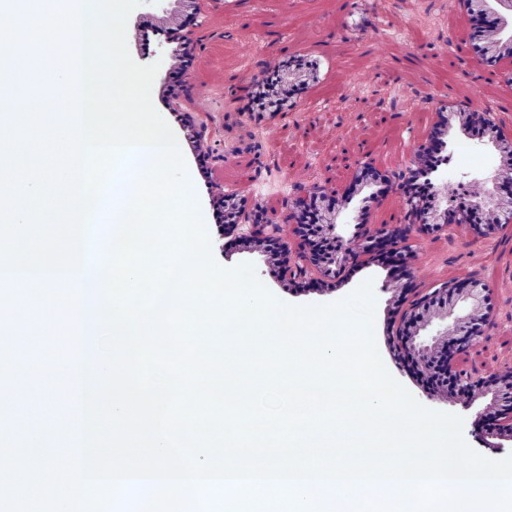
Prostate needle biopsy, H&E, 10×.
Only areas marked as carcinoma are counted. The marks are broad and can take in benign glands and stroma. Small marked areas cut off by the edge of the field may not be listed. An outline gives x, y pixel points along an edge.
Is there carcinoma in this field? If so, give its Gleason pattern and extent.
No carcinoma. Benign prostate.